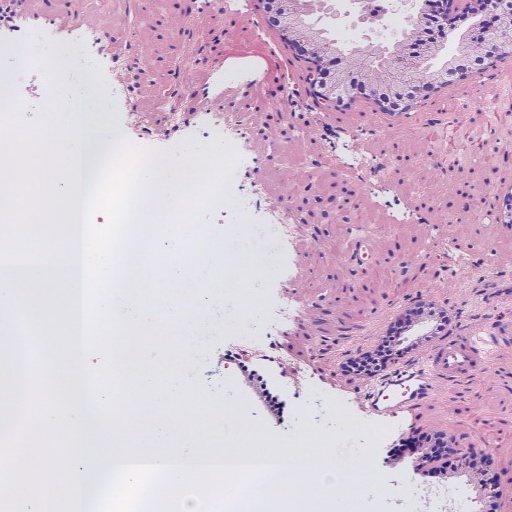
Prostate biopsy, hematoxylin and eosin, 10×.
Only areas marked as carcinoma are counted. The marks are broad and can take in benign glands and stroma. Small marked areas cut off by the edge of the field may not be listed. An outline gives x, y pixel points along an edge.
No carcinoma. Benign prostate.